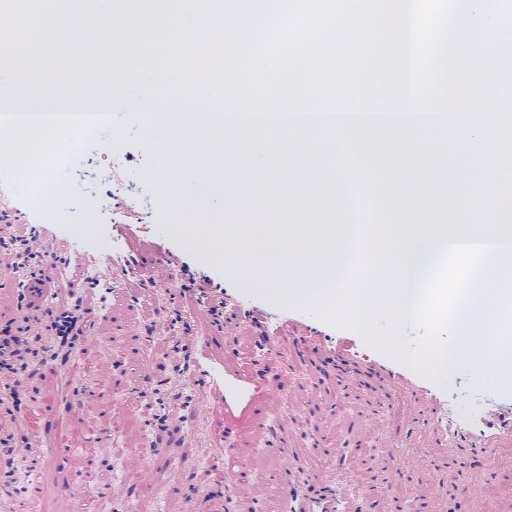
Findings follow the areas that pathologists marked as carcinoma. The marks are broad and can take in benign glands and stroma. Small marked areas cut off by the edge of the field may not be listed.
Prostate tissue from a needle core, H&E.
Benign prostatic tissue; no carcinoma.